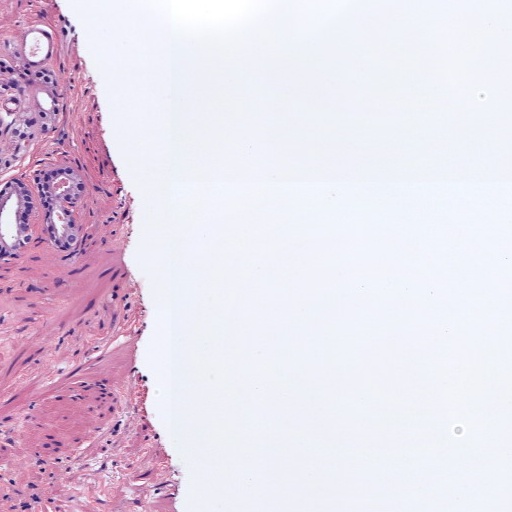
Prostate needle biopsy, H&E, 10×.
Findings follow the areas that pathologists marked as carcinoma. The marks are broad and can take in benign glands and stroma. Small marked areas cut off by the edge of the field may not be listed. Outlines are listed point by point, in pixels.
Adenocarcinoma of the prostate, Gleason pattern 3 in about 10% and pattern 4 in about 10% of the tissue.
Pattern 3:
84,167 56,161 0,183 0,258 12,257 6,264 35,256 64,257 46,254 91,243 96,203
Pattern 4:
1,54 0,177 44,151 67,114 70,97 65,78 57,71 22,70